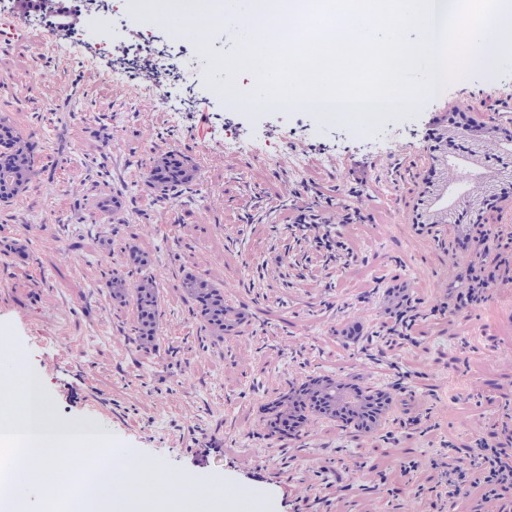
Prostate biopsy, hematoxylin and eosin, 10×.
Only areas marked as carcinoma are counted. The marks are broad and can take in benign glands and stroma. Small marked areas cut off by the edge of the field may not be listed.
Prostatic adenocarcinoma, Gleason pattern 4 in about 25% of the tissue.